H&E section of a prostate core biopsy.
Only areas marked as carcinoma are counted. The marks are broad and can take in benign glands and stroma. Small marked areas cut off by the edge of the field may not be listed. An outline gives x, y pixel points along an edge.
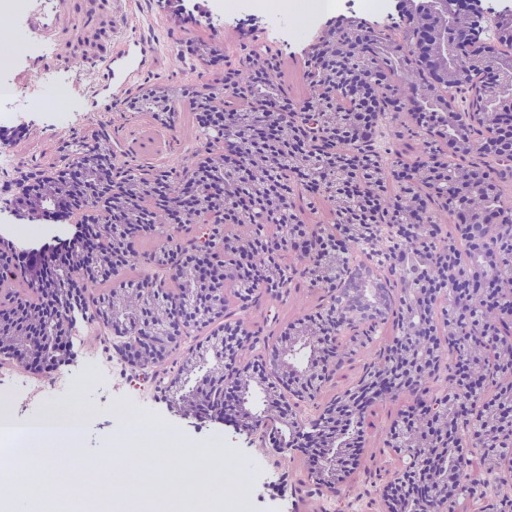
Diagnosis: prostatic adenocarcinoma
Gleason pattern 4: about 85% of the tissue
Pattern 4:
2,178 18,213 120,221 51,264 0,232 6,381 105,346 272,449 310,511 511,511 511,22 300,53 166,14 132,99 189,148 71,140